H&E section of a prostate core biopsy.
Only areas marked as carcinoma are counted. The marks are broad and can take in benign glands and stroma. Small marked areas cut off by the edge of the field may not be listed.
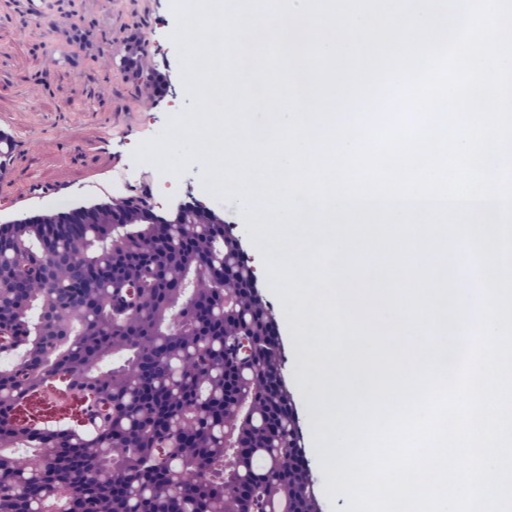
Prostatic adenocarcinoma, Gleason pattern 4 in about 75% of the tissue.
There is a cribriform component.